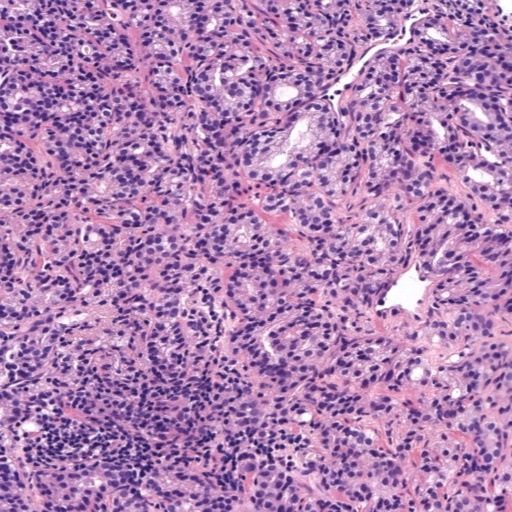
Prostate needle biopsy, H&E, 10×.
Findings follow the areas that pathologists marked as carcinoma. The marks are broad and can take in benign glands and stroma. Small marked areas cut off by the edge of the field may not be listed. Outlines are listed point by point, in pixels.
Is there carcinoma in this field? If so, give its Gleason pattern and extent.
Yes: adenocarcinoma of the prostate, Gleason pattern 4.
Pattern 4 in nearly all of the tissue.
No cribriform glands.
Pattern 4:
(0, 0) (0, 511) (511, 511) (511, 32) (459, 0)